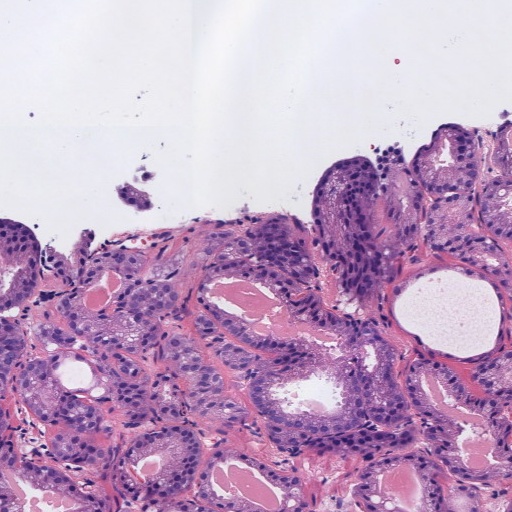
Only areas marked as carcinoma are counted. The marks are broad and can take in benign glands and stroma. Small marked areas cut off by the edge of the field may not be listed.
Prostate biopsy, hematoxylin and eosin, 10×.
Adenocarcinoma of the prostate, Gleason pattern 3 in about 90% of the tissue.